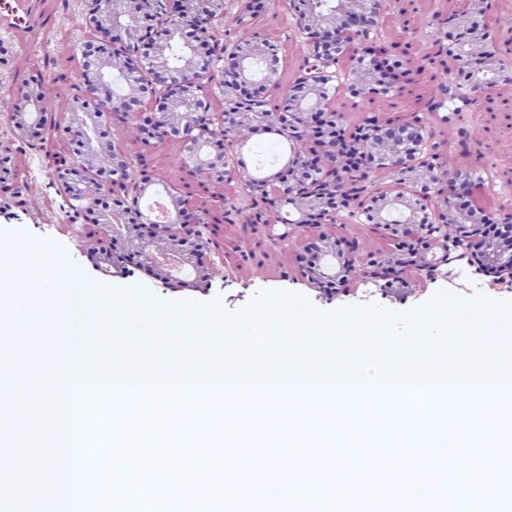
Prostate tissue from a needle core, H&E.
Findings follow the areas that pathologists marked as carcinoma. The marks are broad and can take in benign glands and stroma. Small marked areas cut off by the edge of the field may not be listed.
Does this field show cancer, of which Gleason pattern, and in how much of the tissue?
Yes: prostatic adenocarcinoma, Gleason pattern 3.
Pattern 3 in about 30% of the tissue.